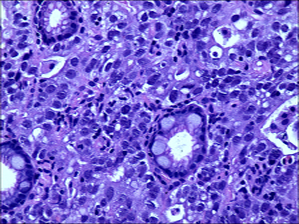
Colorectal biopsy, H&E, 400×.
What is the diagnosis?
Adenocarcinoma.